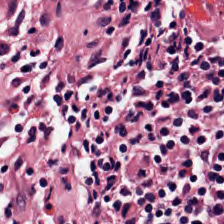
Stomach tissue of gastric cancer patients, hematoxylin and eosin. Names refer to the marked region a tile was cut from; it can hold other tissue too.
Tissue type: lymphocyte aggregate.
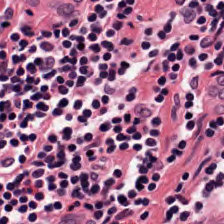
Tissue type: lymphocyte aggregate.
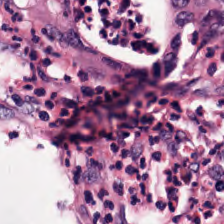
Tissue type: lymphocyte aggregate.
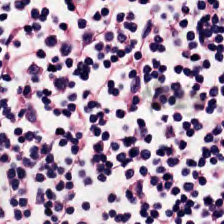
Tissue type: lymphocyte aggregate.
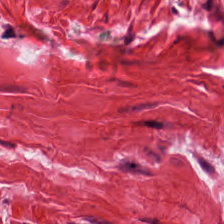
Tissue type: muscle.
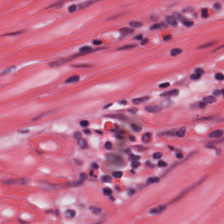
Tissue type: muscle.